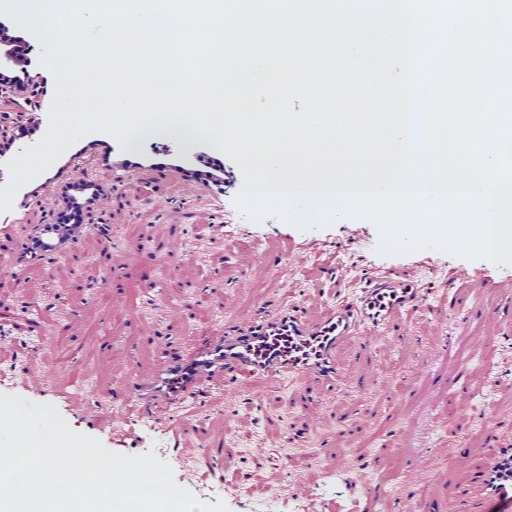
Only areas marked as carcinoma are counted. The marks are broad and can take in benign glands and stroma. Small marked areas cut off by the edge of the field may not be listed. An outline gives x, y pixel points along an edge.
Prostate needle biopsy, H&E, 10×.
No carcinoma. Benign prostate.